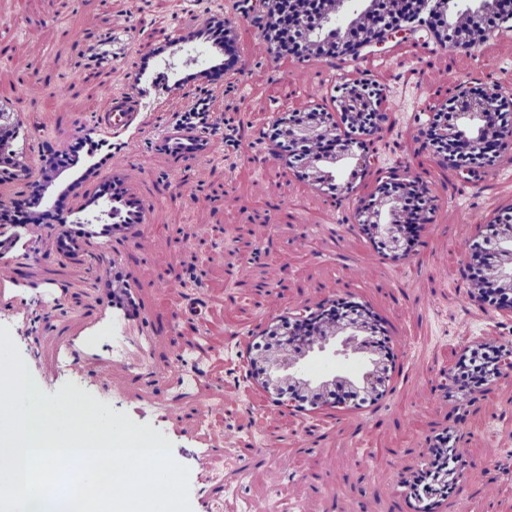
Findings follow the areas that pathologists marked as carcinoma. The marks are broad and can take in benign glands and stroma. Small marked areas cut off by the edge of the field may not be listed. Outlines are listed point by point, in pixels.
Prostate tissue from a needle core, H&E.
Benign prostatic tissue; no carcinoma.